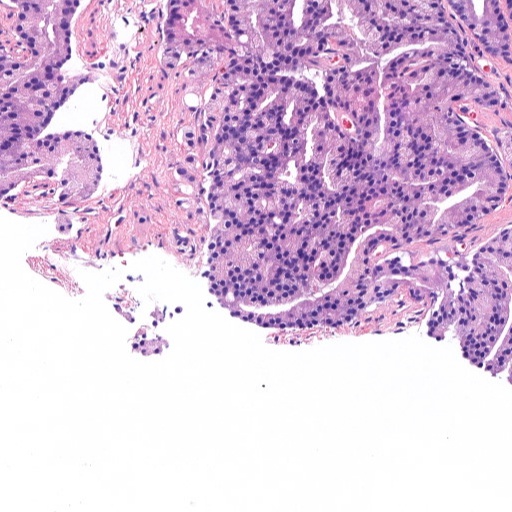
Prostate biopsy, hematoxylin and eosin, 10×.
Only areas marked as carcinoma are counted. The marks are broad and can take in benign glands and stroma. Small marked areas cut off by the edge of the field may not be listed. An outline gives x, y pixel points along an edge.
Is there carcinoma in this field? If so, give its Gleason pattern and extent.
Yes: prostatic adenocarcinoma, Gleason pattern 4.
Pattern 4 in nearly all of the tissue.
No cribriform glands.
Pattern 4:
0,0 0,207 161,194 251,323 402,311 511,378 511,0